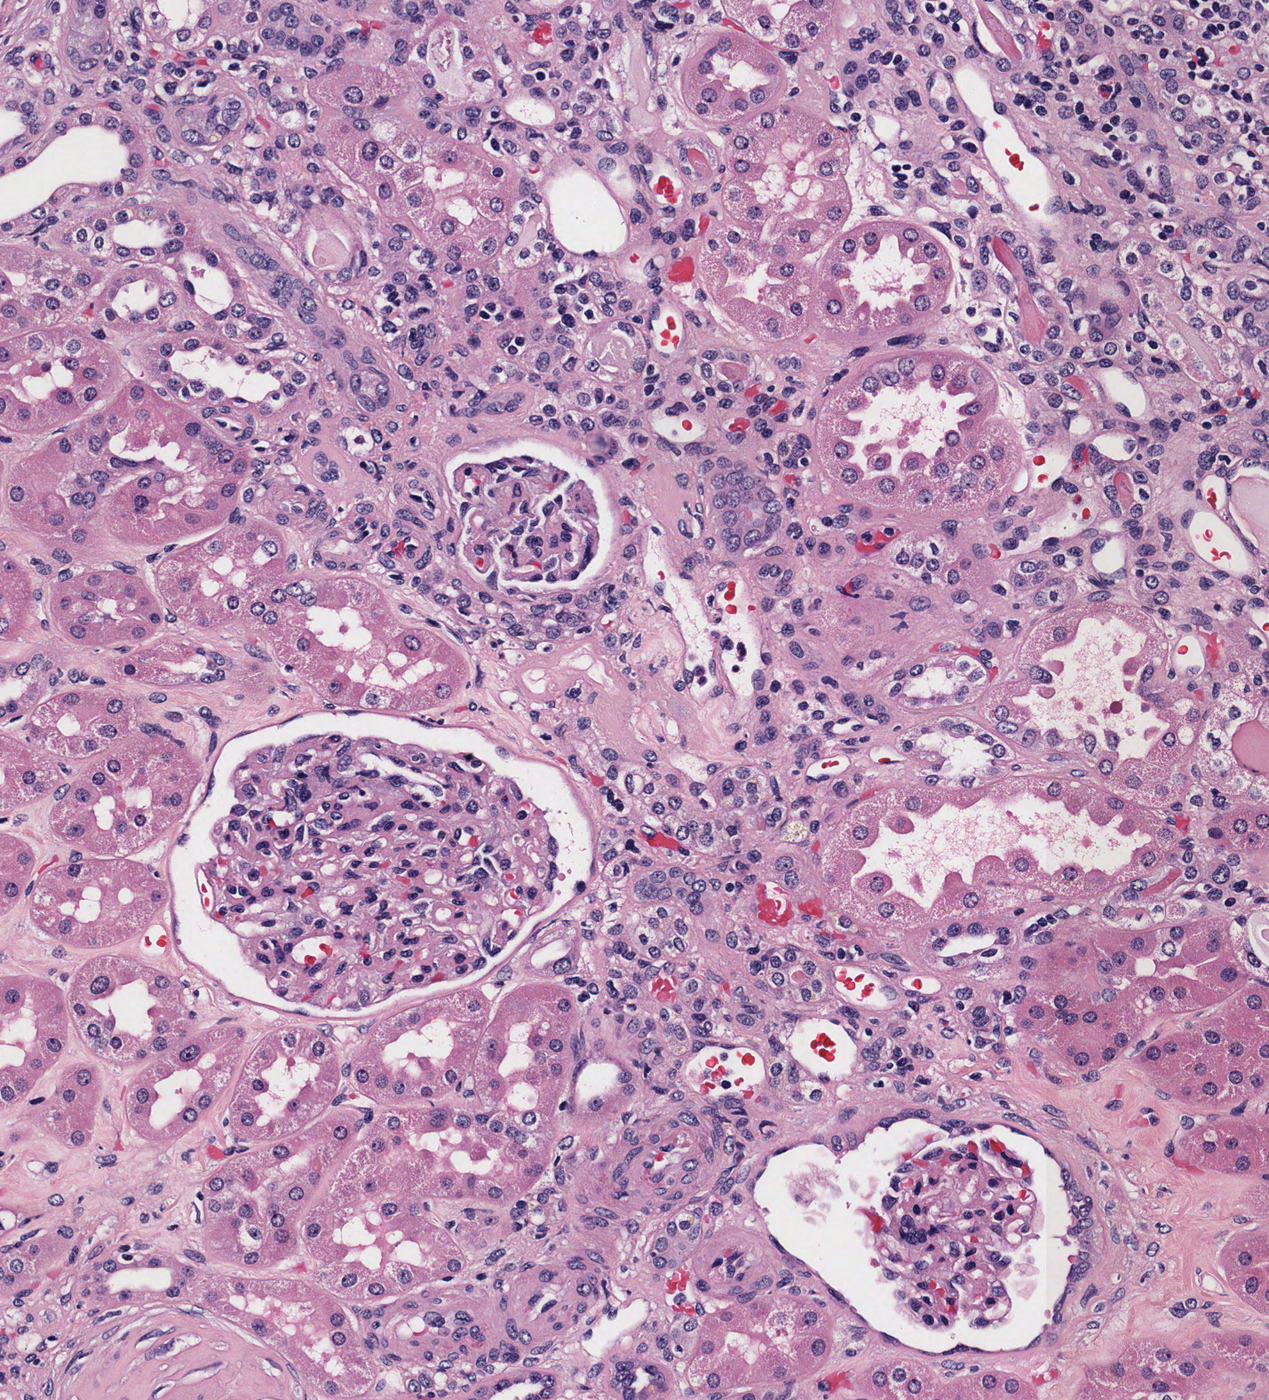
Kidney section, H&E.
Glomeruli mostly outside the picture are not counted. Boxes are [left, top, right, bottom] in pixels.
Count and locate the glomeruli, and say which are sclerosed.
3 glomeruli, none sclerotic.
Non-sclerosed:
- [162, 707, 600, 1028]
- [437, 432, 618, 600]
- [750, 1105, 1098, 1362]